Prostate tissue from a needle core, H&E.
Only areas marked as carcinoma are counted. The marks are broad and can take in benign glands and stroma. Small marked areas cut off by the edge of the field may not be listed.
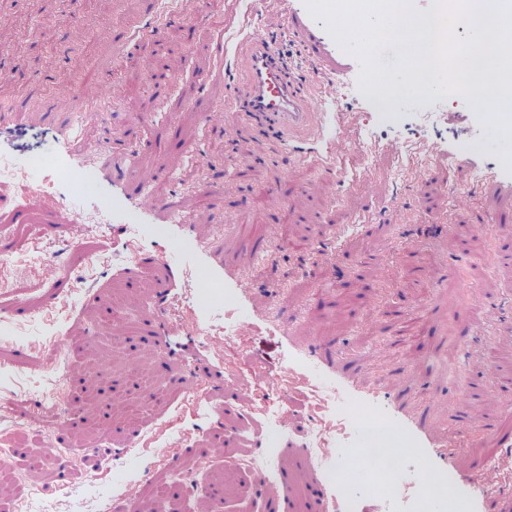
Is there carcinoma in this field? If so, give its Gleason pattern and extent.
No carcinoma. Benign prostate.